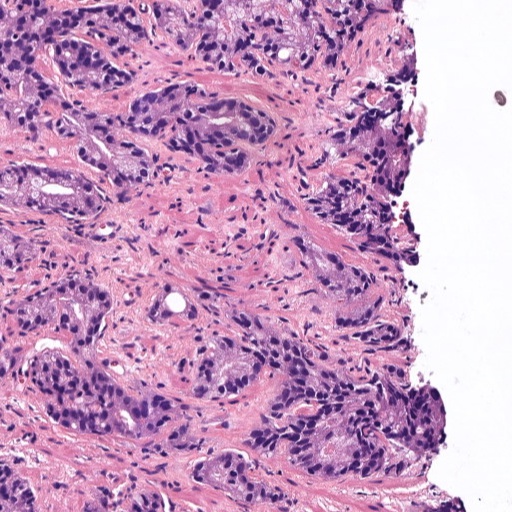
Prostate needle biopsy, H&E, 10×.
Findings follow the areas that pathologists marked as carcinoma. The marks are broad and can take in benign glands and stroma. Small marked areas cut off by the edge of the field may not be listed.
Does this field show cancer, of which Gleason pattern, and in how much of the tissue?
Yes: adenocarcinoma of the prostate, Gleason pattern 4.
Pattern 4 in nearly all of the tissue.
Cribriform glands are present.